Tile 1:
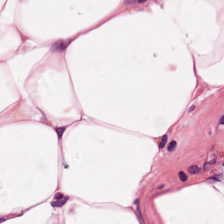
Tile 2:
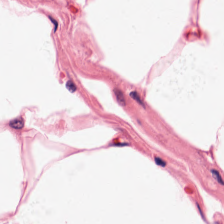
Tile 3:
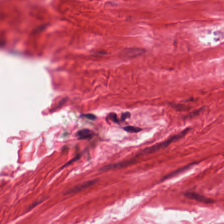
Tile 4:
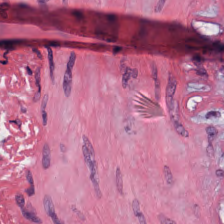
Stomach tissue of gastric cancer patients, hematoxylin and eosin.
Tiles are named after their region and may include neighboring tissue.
Tile 1: adipose tissue.
Tile 2: adipose tissue.
Tile 3: muscle.
Tile 4: muscle.